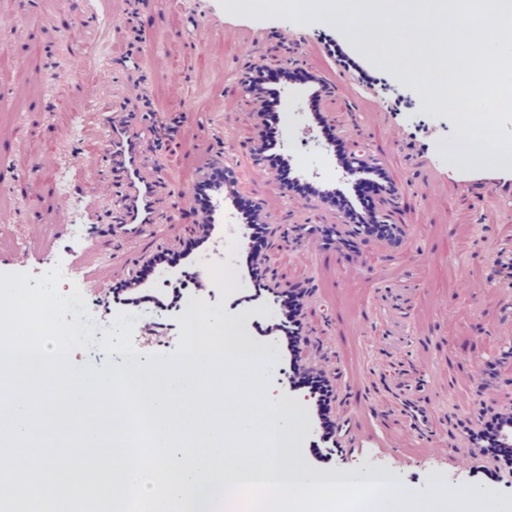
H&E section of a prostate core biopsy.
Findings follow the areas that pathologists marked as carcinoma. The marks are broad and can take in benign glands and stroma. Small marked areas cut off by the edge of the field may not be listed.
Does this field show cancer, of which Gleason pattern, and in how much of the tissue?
Benign prostatic tissue; no carcinoma.